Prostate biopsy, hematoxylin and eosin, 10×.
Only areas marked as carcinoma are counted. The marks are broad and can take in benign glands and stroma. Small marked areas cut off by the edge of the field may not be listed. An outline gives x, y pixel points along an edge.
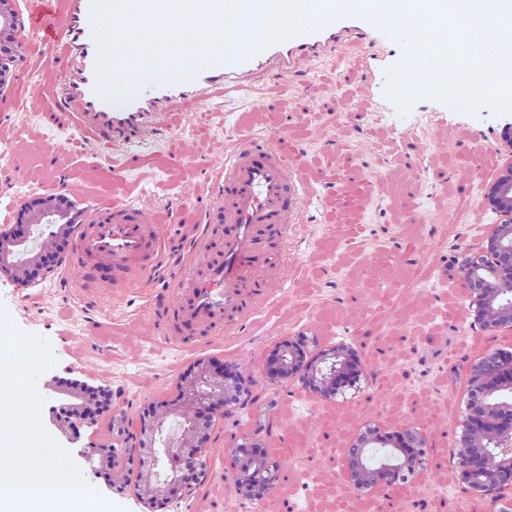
Diagnosis: adenocarcinoma
Gleason pattern 3: about 5% of the tissue
Pattern 3:
0,0 0,287 14,306 36,310 73,262 88,220 61,193 25,195 16,185 13,154 30,81 33,8 30,0